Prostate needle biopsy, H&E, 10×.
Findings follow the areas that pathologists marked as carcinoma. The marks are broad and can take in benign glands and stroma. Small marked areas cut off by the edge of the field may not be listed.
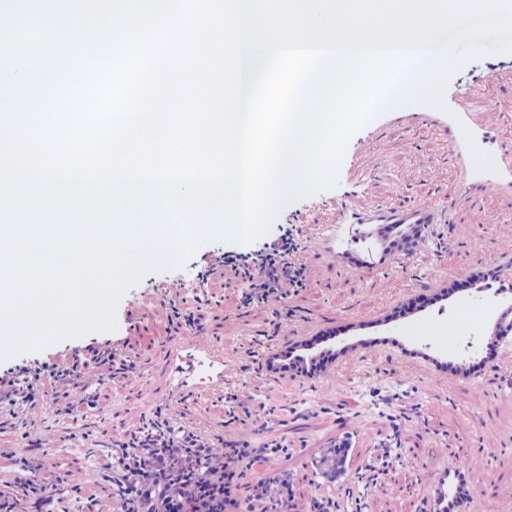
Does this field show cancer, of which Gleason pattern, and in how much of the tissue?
Yes: prostatic adenocarcinoma, Gleason pattern 5.
Pattern 5 in about 10% of the tissue.